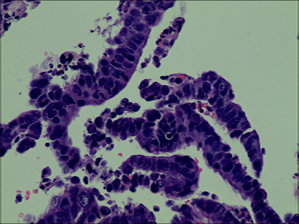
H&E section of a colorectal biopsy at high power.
This is adenocarcinoma.